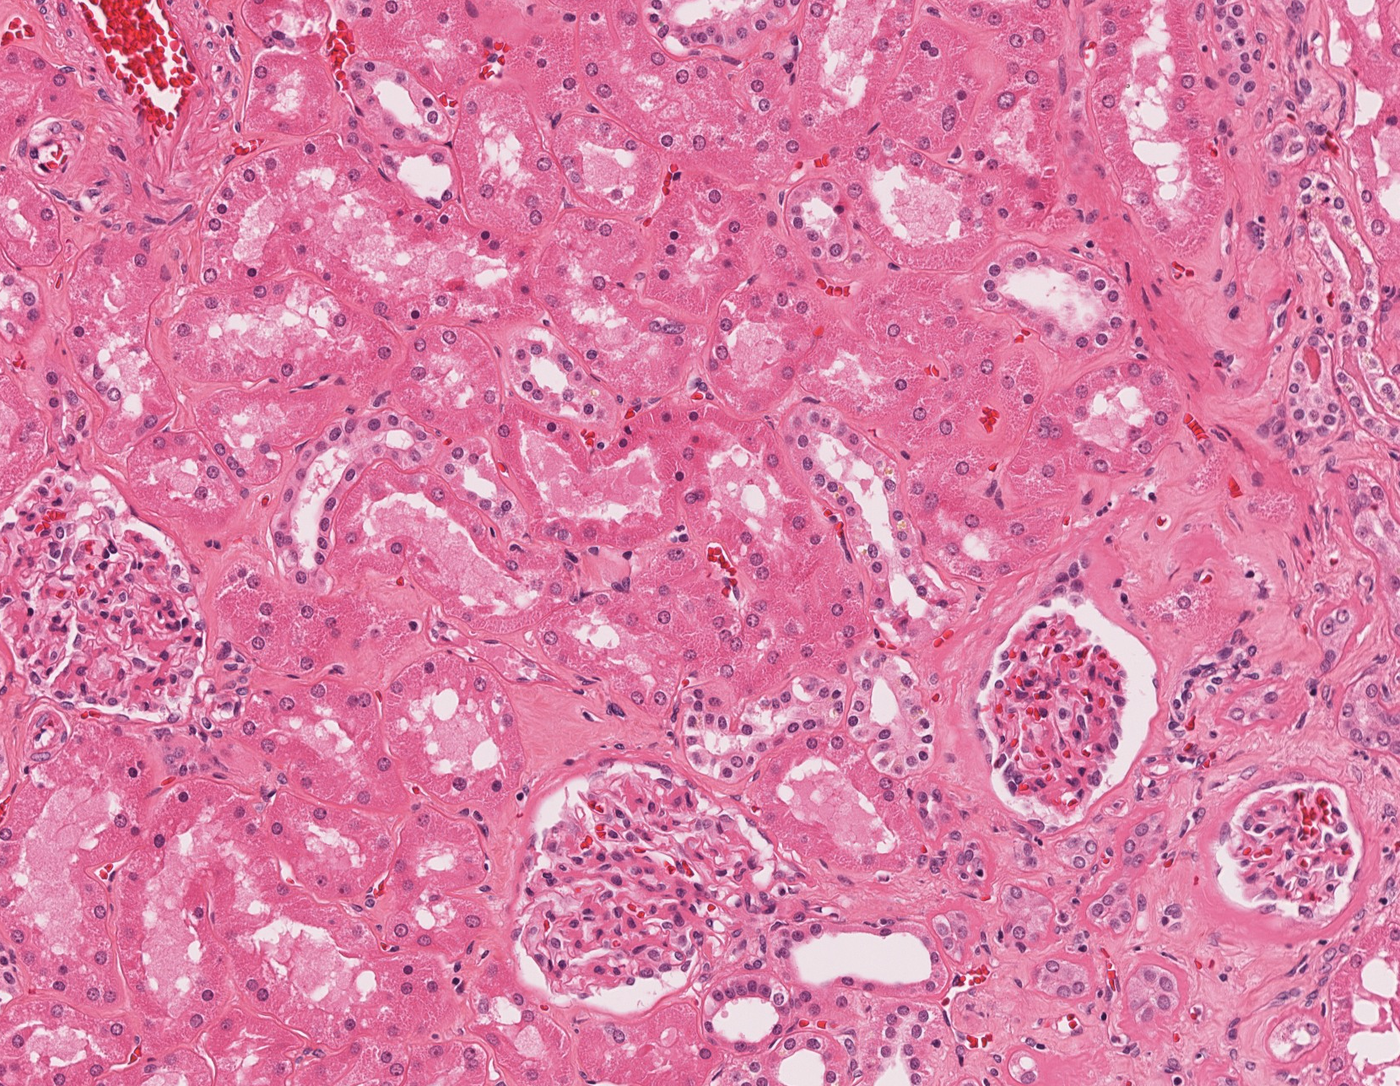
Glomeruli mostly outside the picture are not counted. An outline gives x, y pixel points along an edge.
Renal histology.
Non-sclerosed glomerulus: (9, 501) (0, 633) (44, 698) (113, 723) (191, 722) (216, 649) (199, 576) (156, 514) (78, 468) (cut by the edge)
Non-sclerosed glomerulus: (778, 839) (651, 757) (573, 759) (515, 812) (506, 891) (517, 963) (567, 1022) (642, 1016) (705, 972) (751, 918)
Non-sclerosed glomerulus: (1140, 613) (1073, 593) (1001, 618) (968, 684) (968, 763) (1015, 823) (1091, 810) (1149, 759) (1170, 685)
Non-sclerosed glomerulus: (1337, 786) (1238, 795) (1207, 866) (1255, 925) (1331, 914) (1374, 853)
4 glomeruli, none sclerotic.